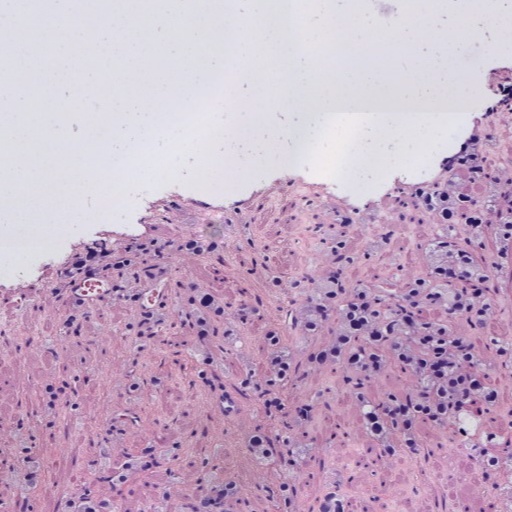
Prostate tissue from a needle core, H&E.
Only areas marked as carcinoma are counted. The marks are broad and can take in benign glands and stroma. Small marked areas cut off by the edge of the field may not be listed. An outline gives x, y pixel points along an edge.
Prostatic adenocarcinoma, Gleason pattern 5 in about 90% of the tissue.
Pattern 5:
511,103 437,183 245,264 229,219 62,260 41,296 73,363 11,447 0,419 0,511 511,511